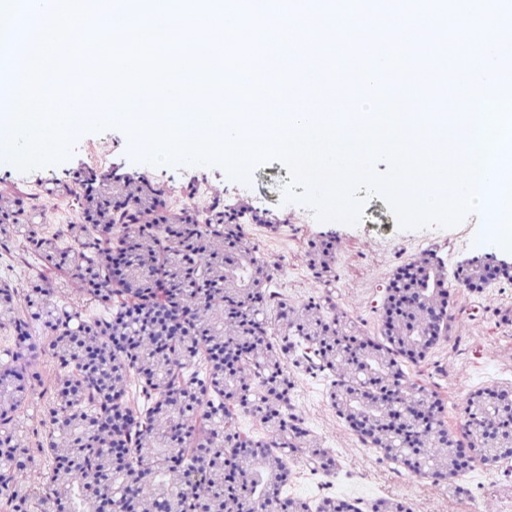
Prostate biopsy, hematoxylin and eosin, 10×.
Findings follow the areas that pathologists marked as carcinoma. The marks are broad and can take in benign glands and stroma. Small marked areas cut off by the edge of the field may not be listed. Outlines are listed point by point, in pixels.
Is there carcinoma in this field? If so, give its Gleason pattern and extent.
Yes: prostatic adenocarcinoma, Gleason pattern 4.
Pattern 4 in nearly all of the tissue.
Pattern 4:
0,167 0,511 511,511 511,257 458,255 472,218 396,233 374,196 360,231 313,228 285,177 177,182 110,131 74,165